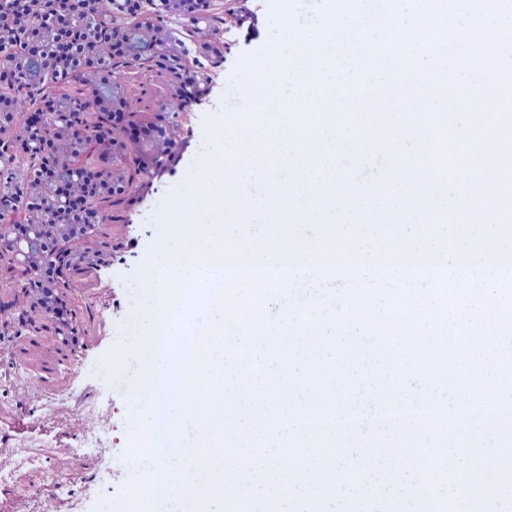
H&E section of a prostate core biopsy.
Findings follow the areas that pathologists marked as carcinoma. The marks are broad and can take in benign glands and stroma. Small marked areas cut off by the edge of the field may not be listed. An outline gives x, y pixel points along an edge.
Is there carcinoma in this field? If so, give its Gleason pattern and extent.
Yes: adenocarcinoma of the prostate, Gleason pattern 4.
Pattern 4 in about 80% of the tissue.
No cribriform glands.
Pattern 4:
263,0 0,0 0,378 37,365 153,234 136,218 179,173 233,50 263,35